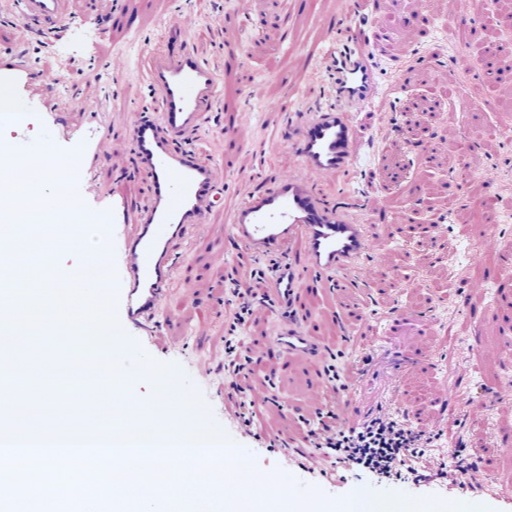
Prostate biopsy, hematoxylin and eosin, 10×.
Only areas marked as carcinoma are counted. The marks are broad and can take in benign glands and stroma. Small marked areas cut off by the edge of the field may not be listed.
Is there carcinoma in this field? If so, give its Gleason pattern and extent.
Benign prostatic tissue; no carcinoma.